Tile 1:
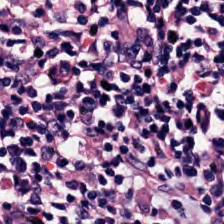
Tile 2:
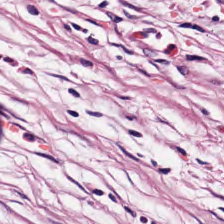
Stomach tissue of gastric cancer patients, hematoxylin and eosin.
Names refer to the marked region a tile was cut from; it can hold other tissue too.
Tile 1: lymphocyte aggregate.
Tile 2: stroma.